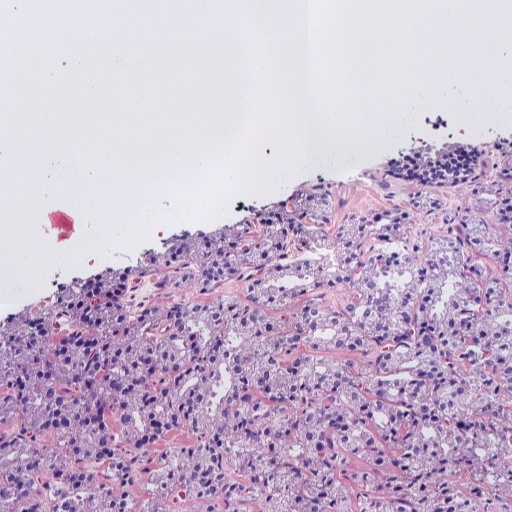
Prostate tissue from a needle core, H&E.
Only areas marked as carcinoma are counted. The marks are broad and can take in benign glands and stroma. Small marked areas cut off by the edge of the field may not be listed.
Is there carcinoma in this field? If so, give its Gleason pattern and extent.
Yes: prostatic adenocarcinoma, Gleason pattern 5.
Pattern 5 in nearly all of the tissue.